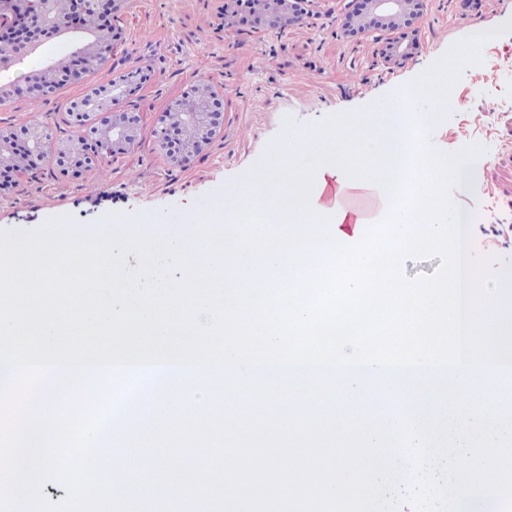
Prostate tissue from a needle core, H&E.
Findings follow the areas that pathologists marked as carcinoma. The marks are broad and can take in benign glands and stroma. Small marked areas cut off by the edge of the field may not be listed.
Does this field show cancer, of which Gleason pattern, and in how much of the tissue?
Yes: adenocarcinoma, Gleason pattern 4.
Pattern 4 in about 70% of the tissue.
Cribriform pattern: absent.